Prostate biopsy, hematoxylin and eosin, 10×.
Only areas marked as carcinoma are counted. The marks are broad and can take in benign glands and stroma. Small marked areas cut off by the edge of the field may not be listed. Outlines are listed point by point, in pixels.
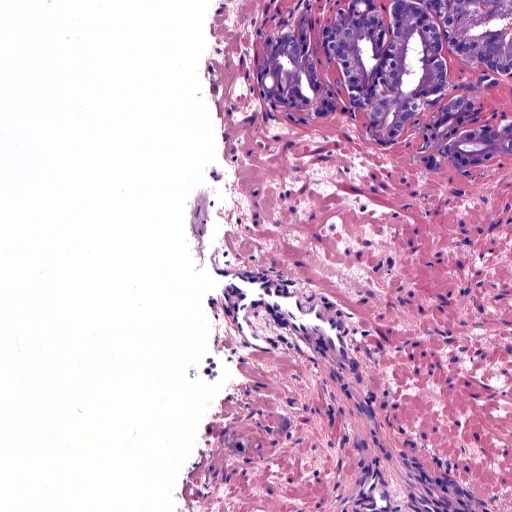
Adenocarcinoma of the prostate, Gleason pattern 4 in about 15% of the tissue.
Cribriform pattern: absent.
Pattern 4:
256,94 262,107 280,113 315,103 313,121 346,106 368,115 369,141 386,150 443,92 445,50 500,79 511,74 511,0 394,0 387,26 373,0 351,0 316,32 309,29 306,7 290,35 269,33 262,41